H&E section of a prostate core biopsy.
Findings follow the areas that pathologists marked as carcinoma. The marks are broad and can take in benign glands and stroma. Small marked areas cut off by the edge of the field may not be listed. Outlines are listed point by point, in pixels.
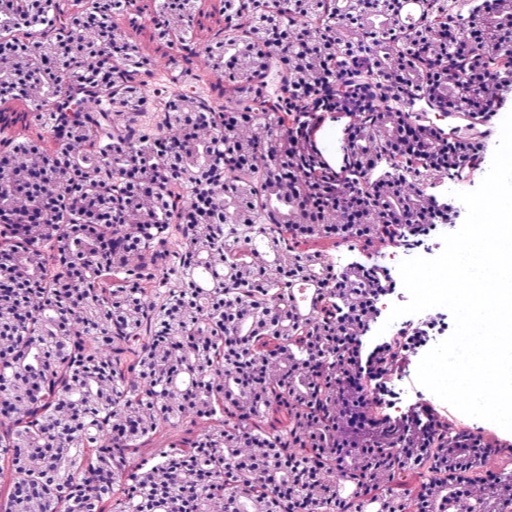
Adenocarcinoma, Gleason pattern 4 in nearly all of the tissue.
Pattern 4:
14,0 0,511 511,511 498,444 383,449 345,397 366,265 503,107 511,0